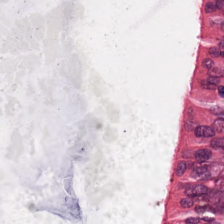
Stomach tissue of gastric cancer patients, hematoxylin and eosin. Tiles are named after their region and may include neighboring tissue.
Tissue class: mucin.
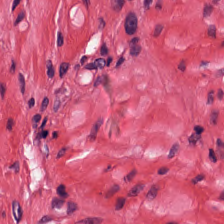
Tissue class: smooth muscle.